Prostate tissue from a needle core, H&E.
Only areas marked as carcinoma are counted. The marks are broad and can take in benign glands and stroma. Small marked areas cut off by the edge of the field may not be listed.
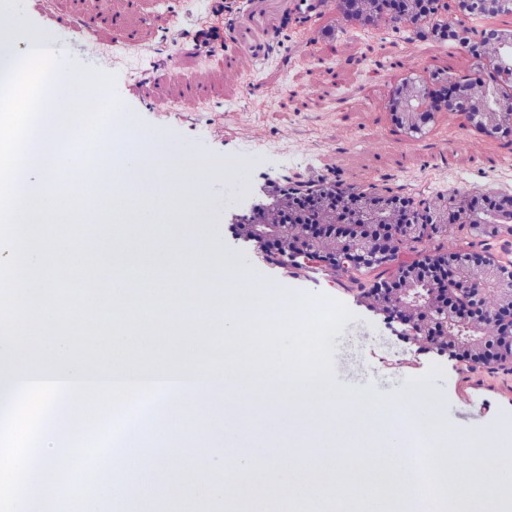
Diagnosis: adenocarcinoma of the prostate
Gleason pattern 4: about 45% of the tissue